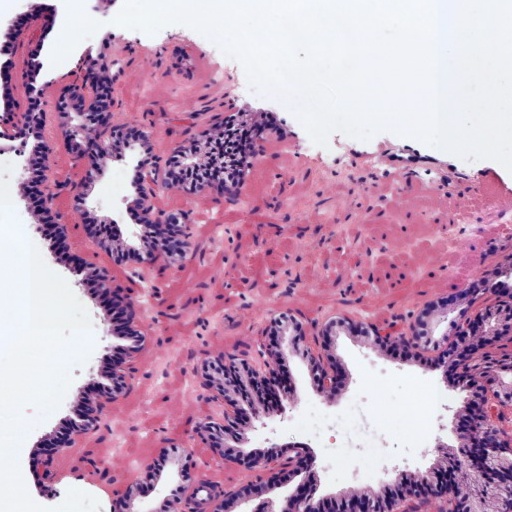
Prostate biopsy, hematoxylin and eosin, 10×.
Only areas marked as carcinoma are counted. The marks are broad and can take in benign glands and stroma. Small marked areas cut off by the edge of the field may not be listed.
Benign prostatic tissue; no carcinoma.